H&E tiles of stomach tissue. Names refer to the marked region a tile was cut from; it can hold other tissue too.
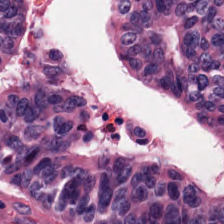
Tissue type: tumor epithelium.
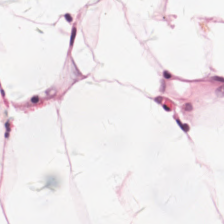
Tissue type: adipose tissue.
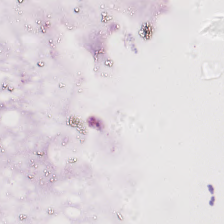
Tissue type: mucus.
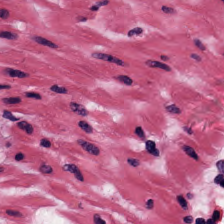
Tissue type: muscle.
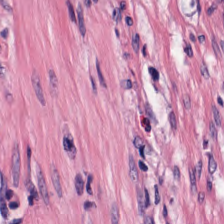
Tissue type: muscle.
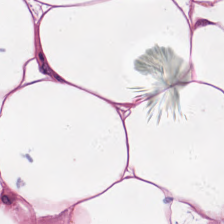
Tissue type: adipose tissue.
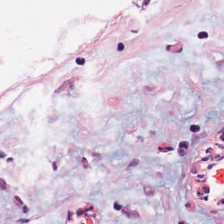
Tissue type: mucus.
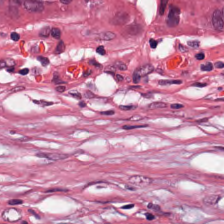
Tissue type: stroma.